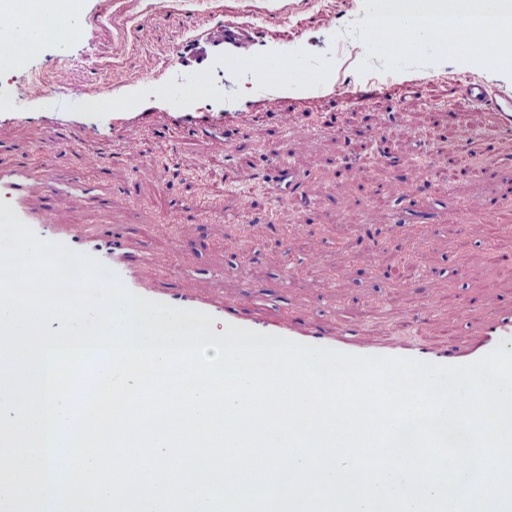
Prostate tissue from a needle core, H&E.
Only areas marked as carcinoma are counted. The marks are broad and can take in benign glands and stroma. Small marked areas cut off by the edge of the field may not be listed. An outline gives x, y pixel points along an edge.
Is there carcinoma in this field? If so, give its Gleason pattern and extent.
No carcinoma. Benign prostate.